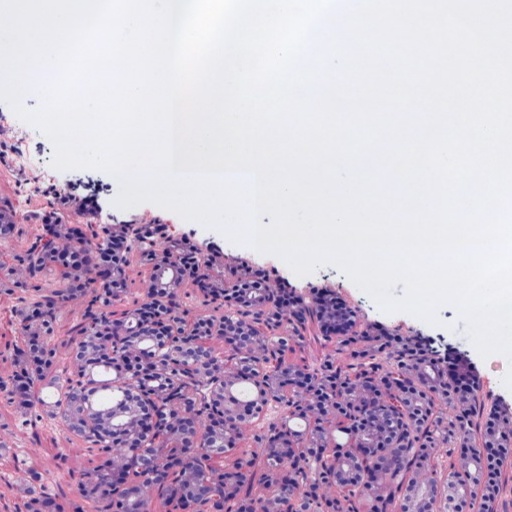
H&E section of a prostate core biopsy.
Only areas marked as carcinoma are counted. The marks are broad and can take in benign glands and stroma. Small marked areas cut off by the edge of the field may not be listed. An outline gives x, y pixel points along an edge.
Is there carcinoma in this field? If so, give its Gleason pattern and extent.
Yes: adenocarcinoma, Gleason pattern 4.
Pattern 4 in about 75% of the tissue.
Pattern 4:
(0, 161) (0, 511) (511, 511) (492, 453) (354, 412) (285, 329)